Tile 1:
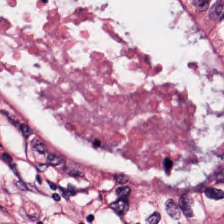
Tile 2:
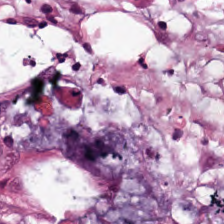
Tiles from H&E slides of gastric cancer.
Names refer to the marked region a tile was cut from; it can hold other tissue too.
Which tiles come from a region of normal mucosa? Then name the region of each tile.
None of them.
Tile 1: debris.
Tile 2: mucus.